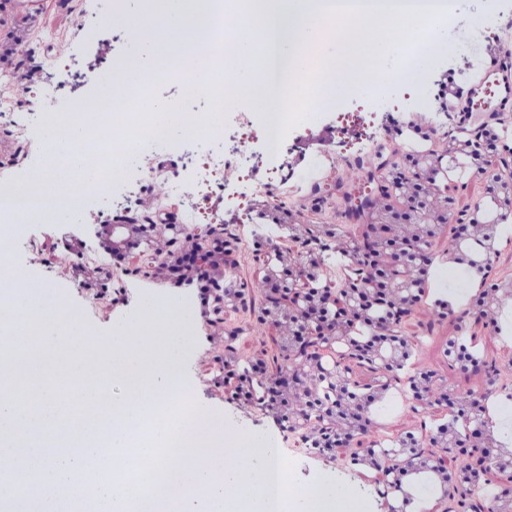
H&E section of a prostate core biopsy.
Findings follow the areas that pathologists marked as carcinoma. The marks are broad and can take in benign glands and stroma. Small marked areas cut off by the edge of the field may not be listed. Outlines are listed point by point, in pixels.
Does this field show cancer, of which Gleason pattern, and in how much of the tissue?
Yes: prostatic adenocarcinoma, Gleason pattern 4.
Pattern 4 in about 75% of the tissue.
No cribriform glands.
Pattern 4:
70,0 0,0 0,69 20,84 35,81 43,72 44,62 34,54 31,37 41,21 46,26 67,10
511,53 442,124 295,158 199,234 213,395 392,511 511,511 492,414 511,404